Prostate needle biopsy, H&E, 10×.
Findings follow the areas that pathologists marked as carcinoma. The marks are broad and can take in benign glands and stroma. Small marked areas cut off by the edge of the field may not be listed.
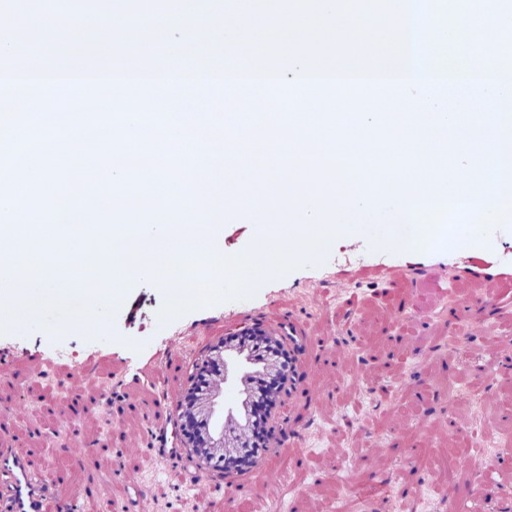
Benign prostatic tissue; no carcinoma.